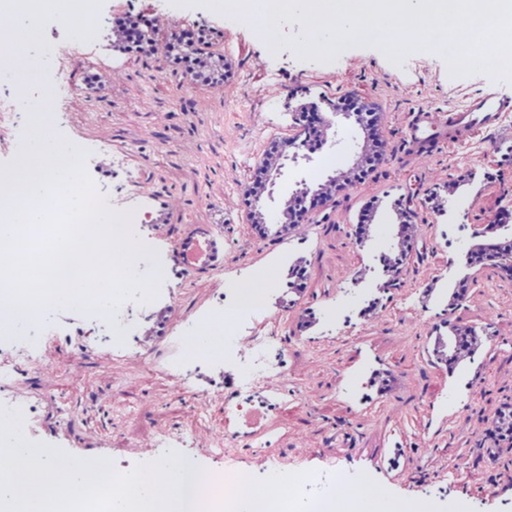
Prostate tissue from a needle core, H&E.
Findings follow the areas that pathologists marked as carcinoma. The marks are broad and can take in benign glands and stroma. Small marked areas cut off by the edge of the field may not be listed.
Adenocarcinoma, Gleason pattern 4 in about 35% of the tissue.